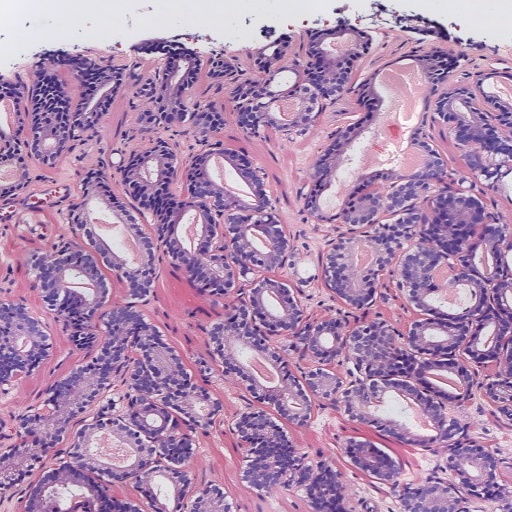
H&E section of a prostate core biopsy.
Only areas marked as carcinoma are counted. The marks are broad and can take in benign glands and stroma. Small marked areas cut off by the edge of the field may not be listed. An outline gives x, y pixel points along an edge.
Diagnosis: prostatic adenocarcinoma
Gleason pattern 3: nearly all of the tissue
Pattern 3:
511,78 373,27 0,114 0,511 511,511